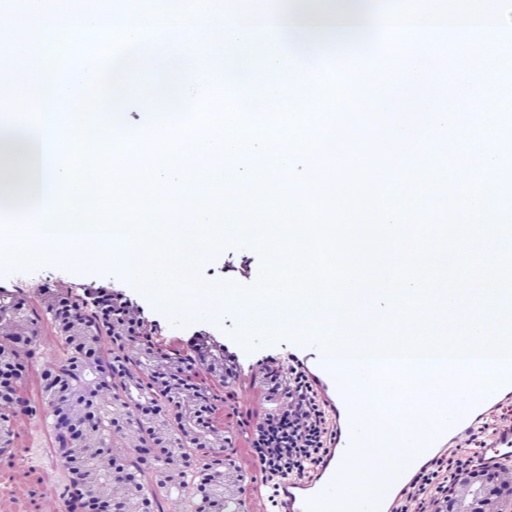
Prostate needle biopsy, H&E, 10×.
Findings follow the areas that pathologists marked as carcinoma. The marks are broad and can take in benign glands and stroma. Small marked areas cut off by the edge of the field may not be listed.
Prostatic adenocarcinoma, Gleason pattern 4 in about 55% of the tissue.
No cribriform glands.